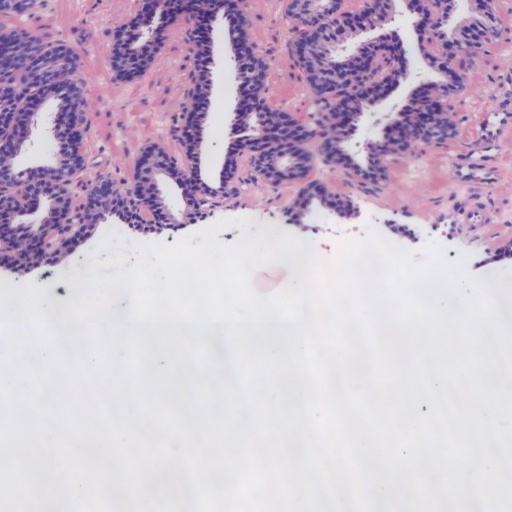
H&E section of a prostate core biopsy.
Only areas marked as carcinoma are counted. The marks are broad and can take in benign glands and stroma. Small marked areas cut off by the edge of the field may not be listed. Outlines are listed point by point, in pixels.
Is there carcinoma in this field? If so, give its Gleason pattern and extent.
No carcinoma. Benign prostate.